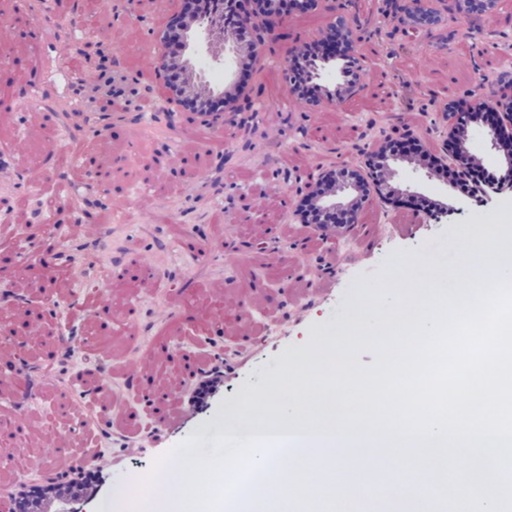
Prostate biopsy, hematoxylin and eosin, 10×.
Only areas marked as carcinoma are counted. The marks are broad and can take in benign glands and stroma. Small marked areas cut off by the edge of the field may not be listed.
No carcinoma. Benign prostate.